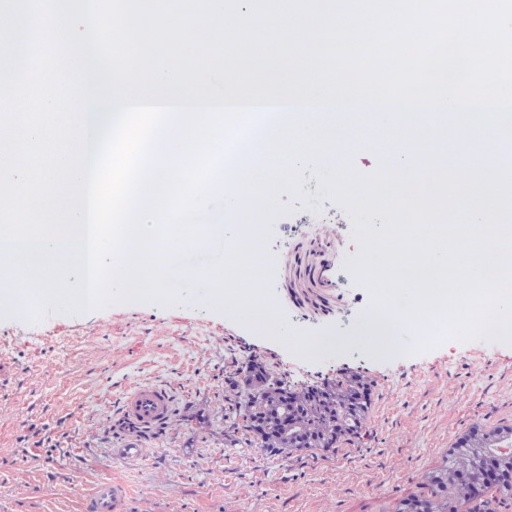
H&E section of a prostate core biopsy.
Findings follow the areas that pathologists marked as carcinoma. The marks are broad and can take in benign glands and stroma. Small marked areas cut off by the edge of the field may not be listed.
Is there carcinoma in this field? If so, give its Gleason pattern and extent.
Yes: adenocarcinoma, Gleason pattern 4.
Pattern 4 in about 25% of the tissue.